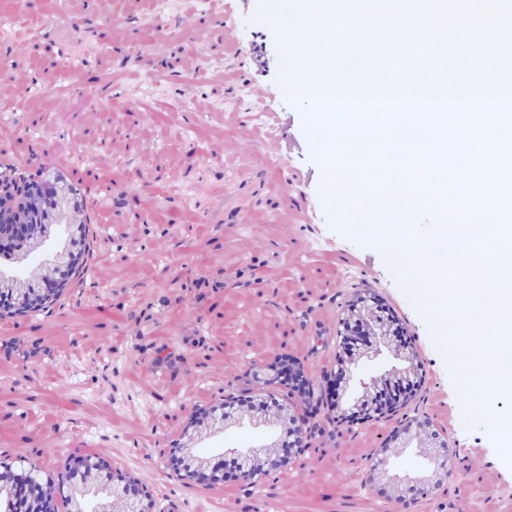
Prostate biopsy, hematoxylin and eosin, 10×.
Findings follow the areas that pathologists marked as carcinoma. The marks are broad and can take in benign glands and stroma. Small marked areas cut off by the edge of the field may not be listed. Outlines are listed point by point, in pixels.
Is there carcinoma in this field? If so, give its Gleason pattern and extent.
No carcinoma. Benign prostate.